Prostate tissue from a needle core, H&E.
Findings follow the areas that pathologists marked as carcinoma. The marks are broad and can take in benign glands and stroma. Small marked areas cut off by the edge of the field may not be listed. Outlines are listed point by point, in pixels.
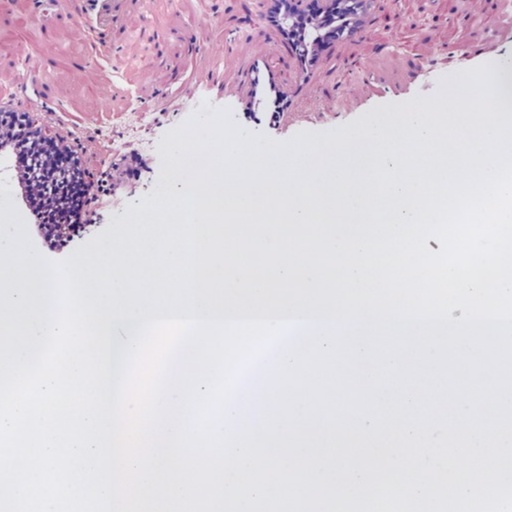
No carcinoma. Benign prostate.